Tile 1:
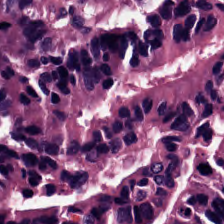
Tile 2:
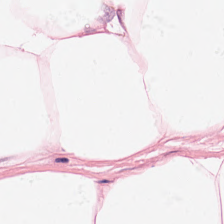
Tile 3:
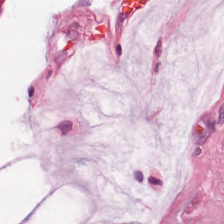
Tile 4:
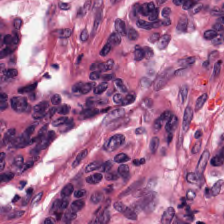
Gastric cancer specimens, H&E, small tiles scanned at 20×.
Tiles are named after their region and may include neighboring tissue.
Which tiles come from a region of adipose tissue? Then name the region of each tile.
Tile 2.
Tile 1: tumor epithelium.
Tile 2: adipose tissue.
Tile 3: mucin.
Tile 4: tumor epithelium.